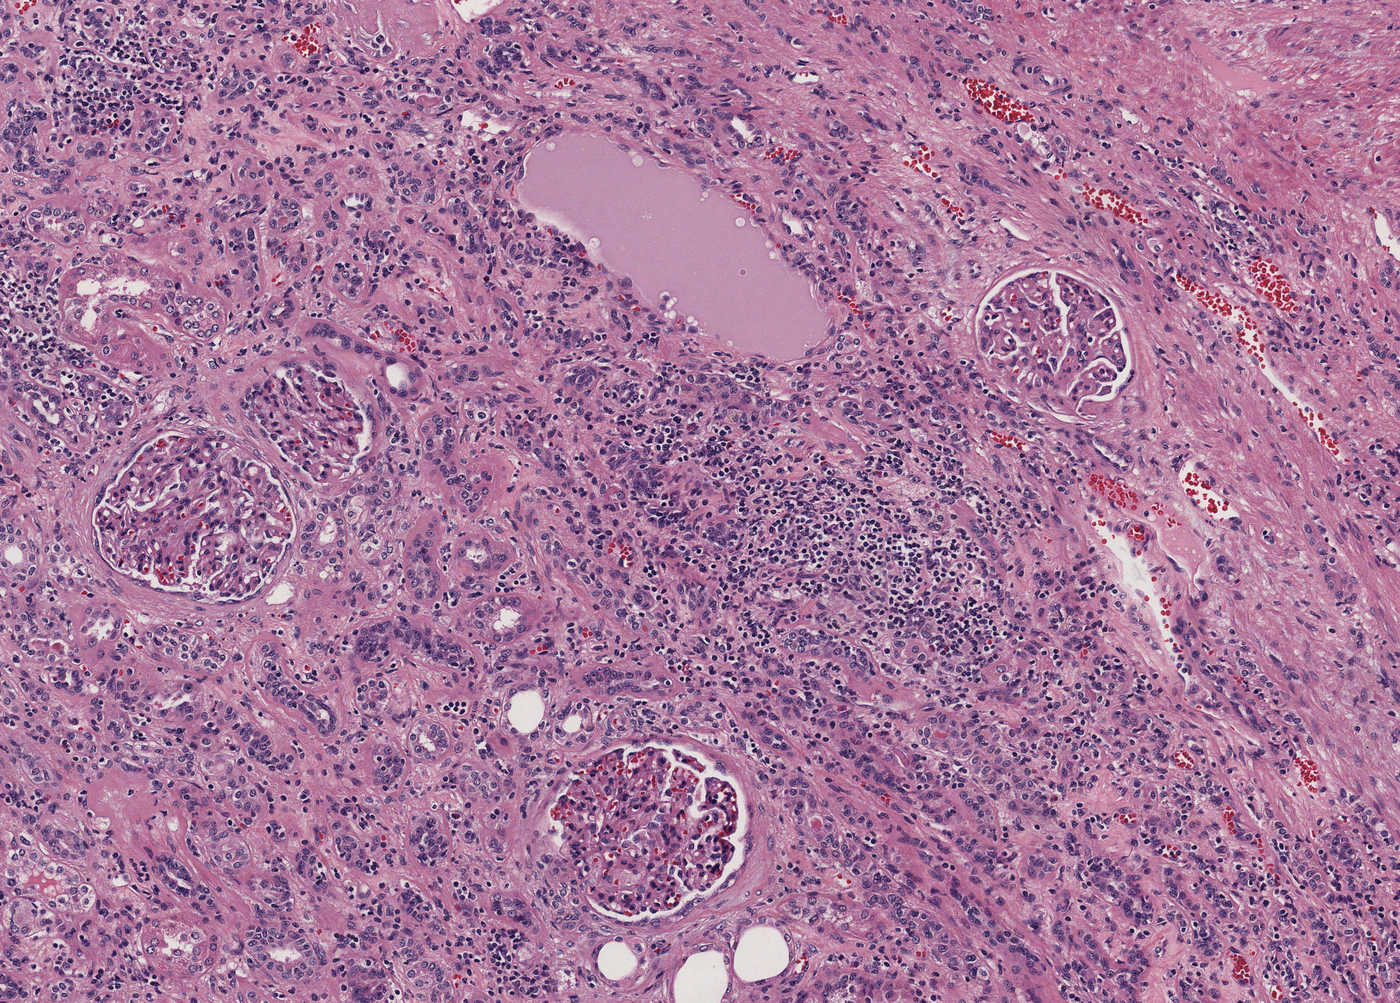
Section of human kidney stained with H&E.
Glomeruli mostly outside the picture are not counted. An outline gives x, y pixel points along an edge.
4 glomeruli, none sclerotic.
Non-sclerosed:
- 219,425 133,439 92,499 87,542 111,588 153,608 201,607 246,596 287,570 303,529 294,480
- 279,358 235,390 234,409 288,461 322,485 347,482 378,443 379,420 365,376 325,349
- 619,732 566,765 543,816 547,879 590,920 650,933 706,914 751,874 757,813 730,758 680,733
- 1014,269 989,290 971,331 974,362 986,387 1059,425 1087,429 1111,424 1141,375 1144,347 1138,320 1121,297 1078,267 1037,262